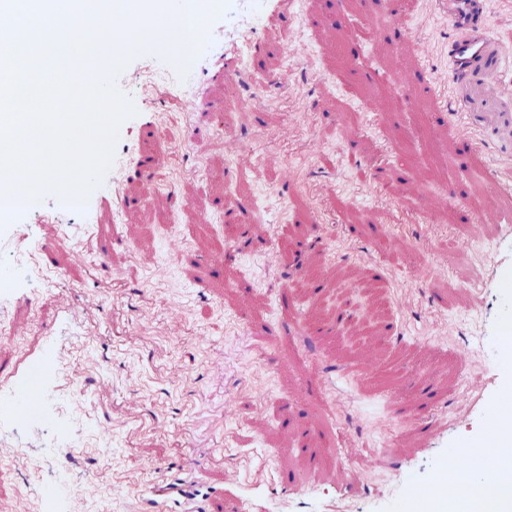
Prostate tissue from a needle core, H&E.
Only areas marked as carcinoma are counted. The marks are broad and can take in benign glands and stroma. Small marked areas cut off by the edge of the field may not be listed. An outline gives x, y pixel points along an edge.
No carcinoma. Benign prostate.